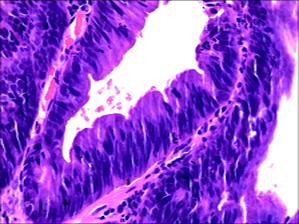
Colorectal mucosa, biopsy, H&E.
Impression: high-grade dysplasia (intraepithelial neoplasia).